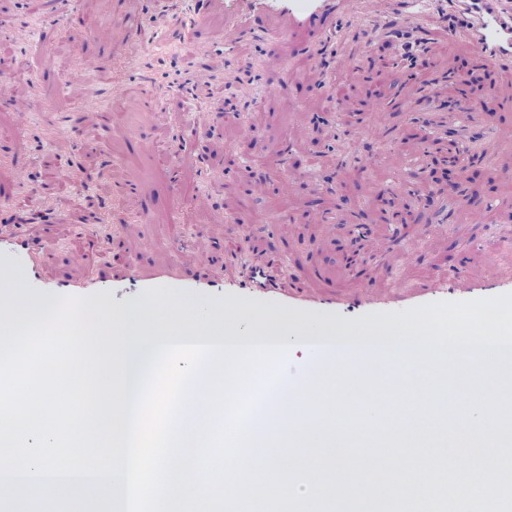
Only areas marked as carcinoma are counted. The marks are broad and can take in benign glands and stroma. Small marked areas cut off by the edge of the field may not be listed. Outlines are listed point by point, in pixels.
H&E section of a prostate core biopsy.
No carcinoma. Benign prostate.